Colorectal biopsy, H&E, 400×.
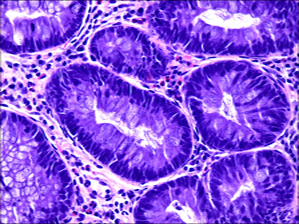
Impression: low-grade intraepithelial neoplasia.